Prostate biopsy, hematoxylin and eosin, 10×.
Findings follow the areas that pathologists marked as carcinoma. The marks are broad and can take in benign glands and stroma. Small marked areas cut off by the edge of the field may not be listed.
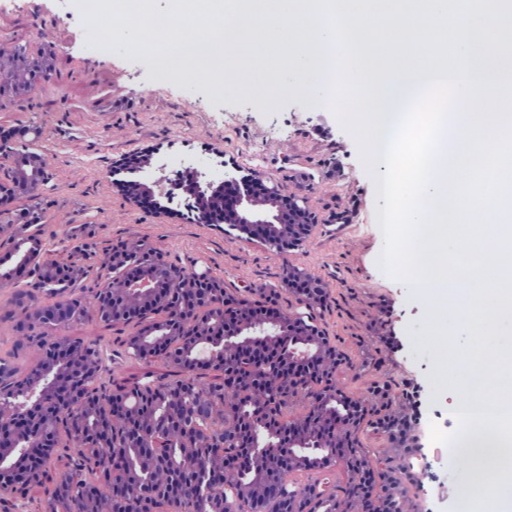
Adenocarcinoma of the prostate, Gleason pattern 4 in about 75% of the tissue.